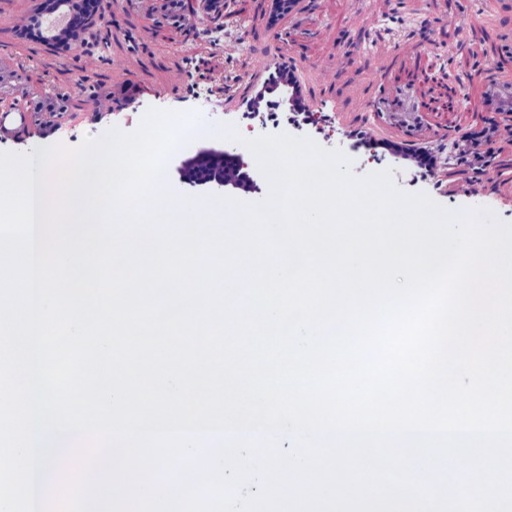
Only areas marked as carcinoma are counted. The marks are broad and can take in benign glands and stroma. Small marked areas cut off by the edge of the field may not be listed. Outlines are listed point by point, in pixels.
Prostate needle biopsy, H&E, 10×.
Prostatic adenocarcinoma, Gleason pattern 4 in about 60% of the tissue.
Pattern 4:
(0, 0) (2, 105) (104, 32) (213, 32) (324, 74) (434, 171) (511, 190) (511, 0)